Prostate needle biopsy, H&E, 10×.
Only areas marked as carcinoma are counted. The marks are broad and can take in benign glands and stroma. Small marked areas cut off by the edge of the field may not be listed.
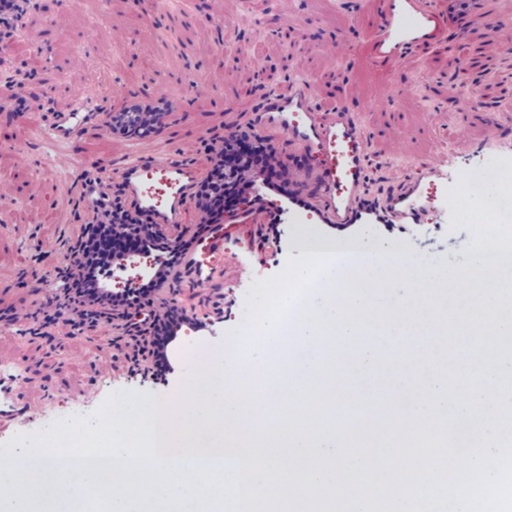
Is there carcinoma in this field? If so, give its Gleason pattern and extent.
No carcinoma. Benign prostate.